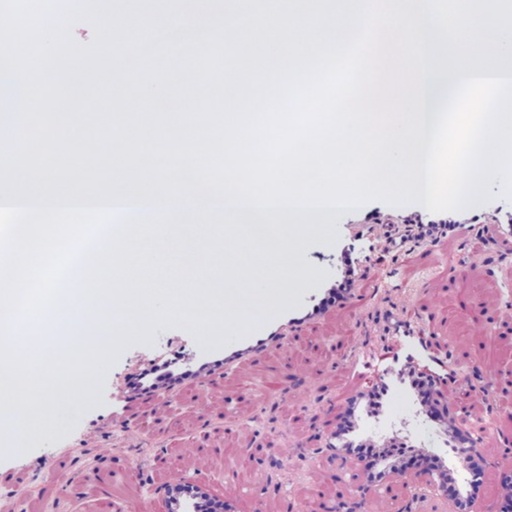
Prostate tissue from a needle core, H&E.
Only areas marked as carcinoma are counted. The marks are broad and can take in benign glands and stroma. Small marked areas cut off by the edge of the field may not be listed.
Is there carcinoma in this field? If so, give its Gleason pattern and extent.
Benign prostatic tissue; no carcinoma.